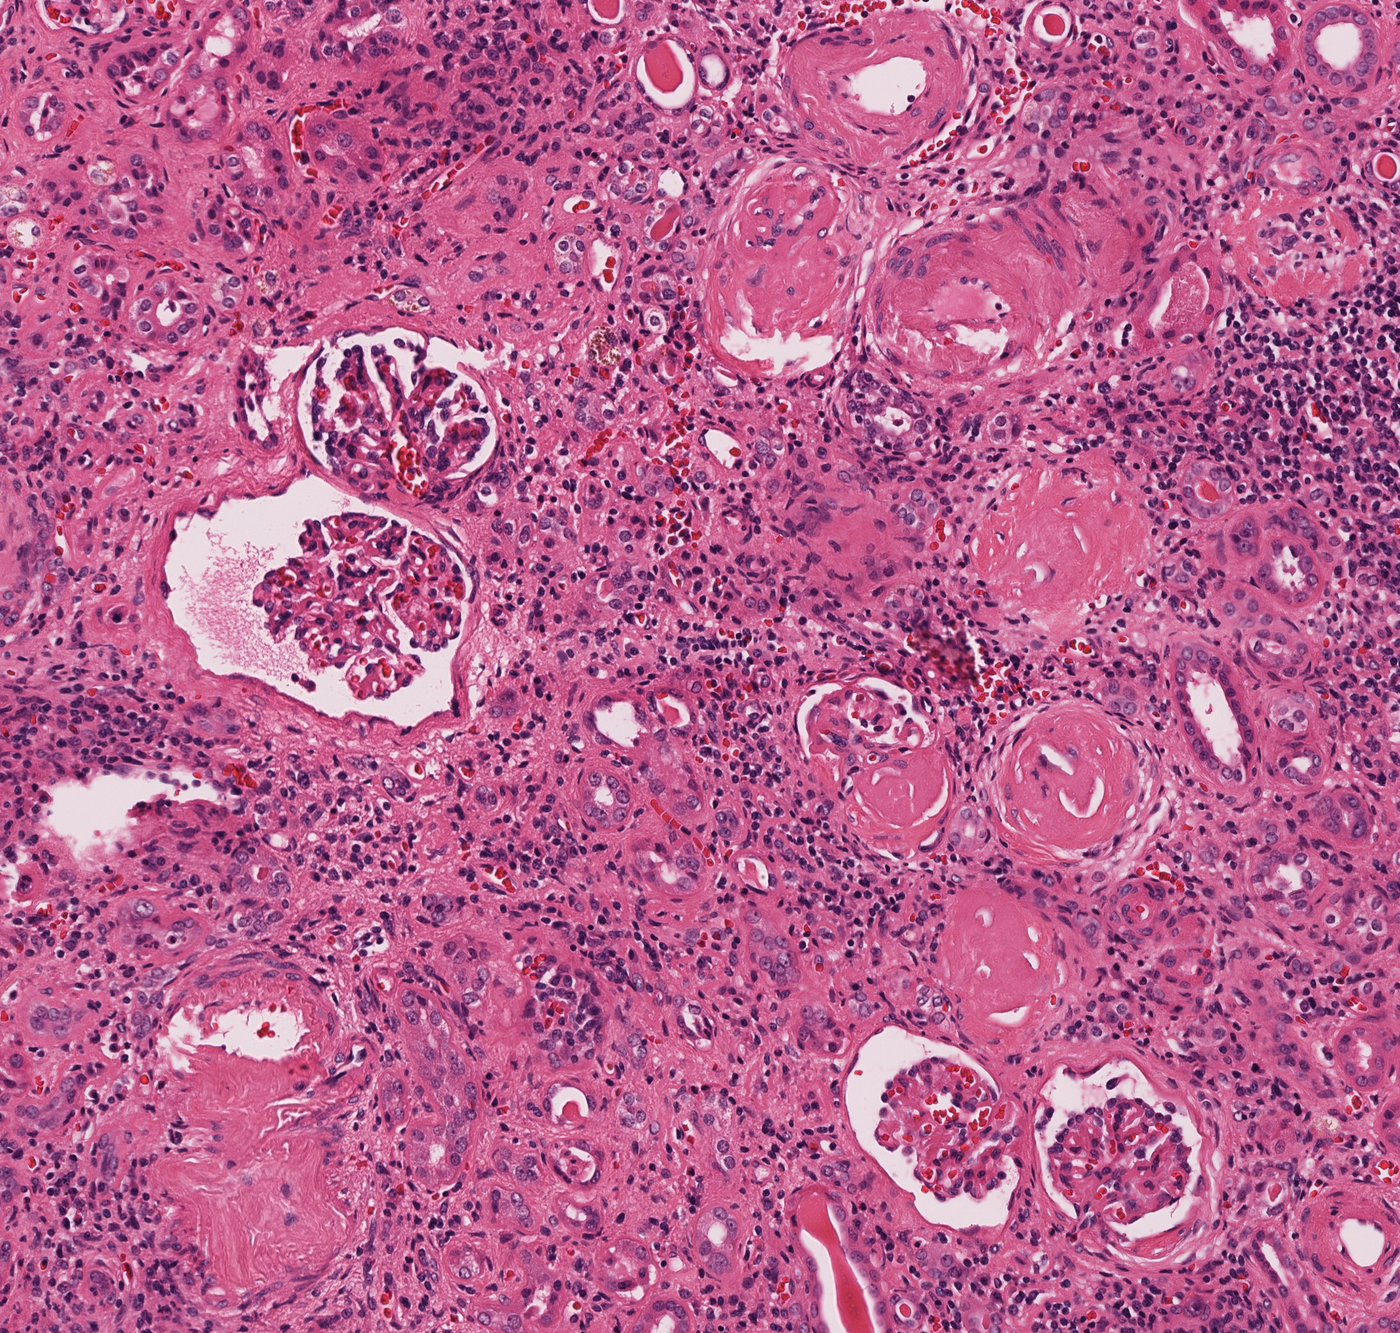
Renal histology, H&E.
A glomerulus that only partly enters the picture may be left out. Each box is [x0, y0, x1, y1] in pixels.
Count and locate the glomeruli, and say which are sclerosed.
11 glomeruli: 4 non-sclerosed and 7 sclerotic, so 64% are sclerotic.
Sclerotic:
- [149, 1130, 376, 1304]
- [685, 147, 856, 381]
- [798, 661, 976, 866]
- [871, 217, 1087, 385]
- [927, 888, 1077, 1055]
- [978, 466, 1157, 609]
- [997, 697, 1162, 864]
Non-sclerosed:
- [144, 469, 491, 745]
- [291, 318, 514, 504]
- [835, 1009, 1030, 1253]
- [1031, 1036, 1214, 1277]